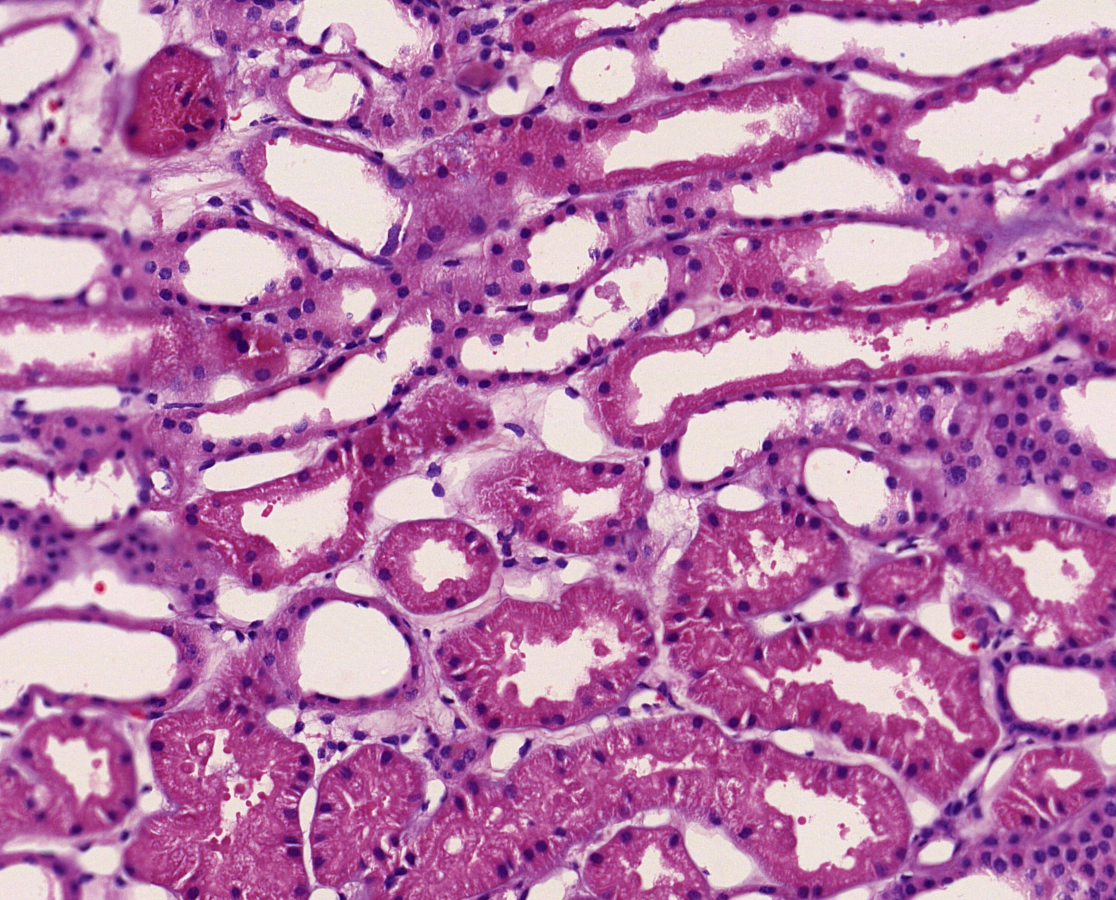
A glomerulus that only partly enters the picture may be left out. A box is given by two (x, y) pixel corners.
Renal histology.
This field holds no glomerulus.